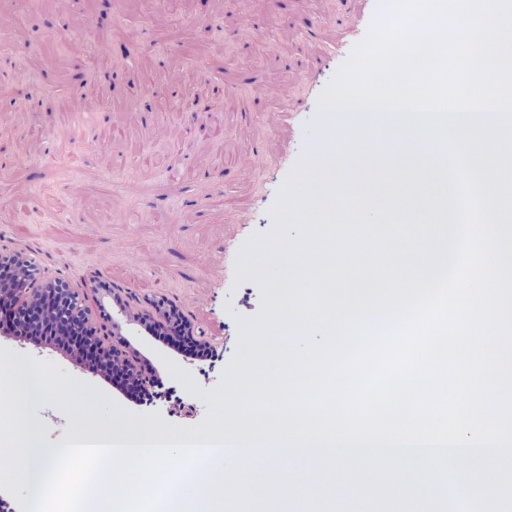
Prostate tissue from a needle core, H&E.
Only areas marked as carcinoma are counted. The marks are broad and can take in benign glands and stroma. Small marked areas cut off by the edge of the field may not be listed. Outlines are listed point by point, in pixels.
No carcinoma. Benign prostate.